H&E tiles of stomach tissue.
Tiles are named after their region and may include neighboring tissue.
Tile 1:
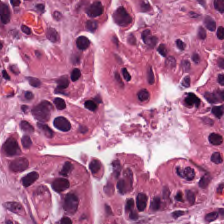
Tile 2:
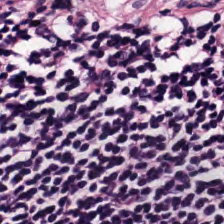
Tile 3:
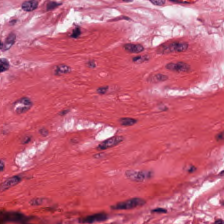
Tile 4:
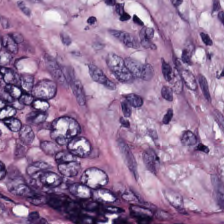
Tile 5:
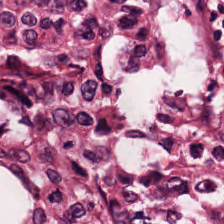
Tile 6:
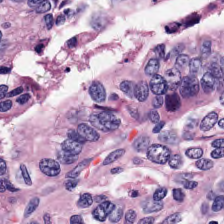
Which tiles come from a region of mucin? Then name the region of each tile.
None of them.
Tile 1: tumor epithelium.
Tile 2: lymphocyte aggregate.
Tile 3: smooth muscle.
Tile 4: tumor epithelium.
Tile 5: tumor epithelium.
Tile 6: tumor epithelium.